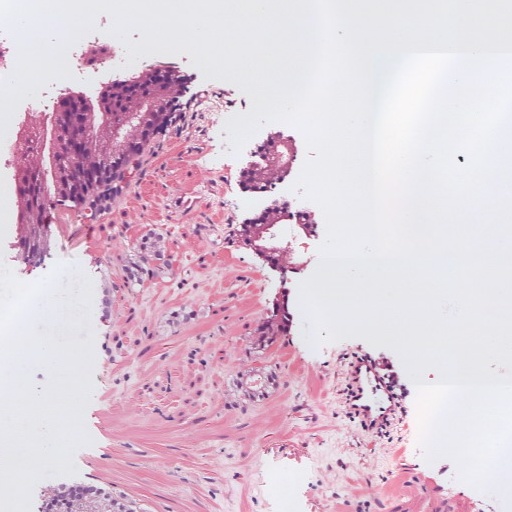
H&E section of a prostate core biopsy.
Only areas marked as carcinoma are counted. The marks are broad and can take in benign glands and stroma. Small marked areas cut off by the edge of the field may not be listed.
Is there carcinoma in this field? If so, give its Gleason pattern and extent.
Yes: adenocarcinoma, Gleason patterns 4 and 3.
Pattern 4 in under 5% and pattern 3 in under 5% of the tissue.